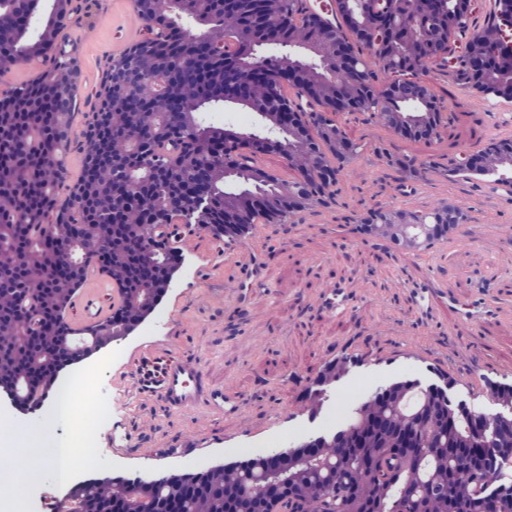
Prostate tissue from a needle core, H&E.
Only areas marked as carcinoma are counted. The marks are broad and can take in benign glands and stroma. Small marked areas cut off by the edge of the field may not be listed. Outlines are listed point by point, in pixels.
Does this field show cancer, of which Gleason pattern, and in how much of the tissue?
Yes: adenocarcinoma of the prostate, Gleason patterns 4 and 3.
Pattern 4 in about 60% and pattern 3 in under 5% of the tissue.
There is a cribriform component.
Pattern 4:
0,382 14,404 37,411 72,358 149,313 182,262 183,217 233,243 269,219 321,208 330,172 279,79 300,93 306,122 342,170 383,166 387,189 401,179 428,185 425,169 511,194 511,140 430,167 370,152 382,139 325,113 354,123 377,113 373,82 401,81 451,47 473,0 132,0 141,30 98,76 70,192 62,173 76,62 64,57 73,62 21,82 0,100
67,0 0,0 0,79 16,67 48,54 55,44
511,389 432,384 403,405 206,474 71,484 54,511 511,511
338,233 366,234 412,252 425,252 470,221 474,209 467,202 451,202 431,212 396,211 376,196 369,209
Pattern 3:
388,84 376,99 381,130 394,139 410,144 423,144 431,140 444,117 441,101 436,94 411,81